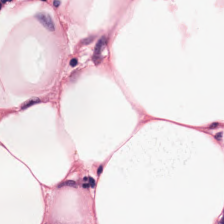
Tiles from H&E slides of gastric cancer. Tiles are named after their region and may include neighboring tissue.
Adipose tissue.
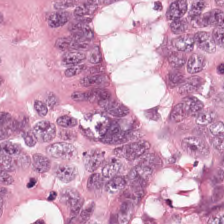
Tumor epithelium.
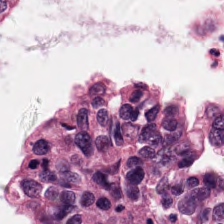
Tumor epithelium.
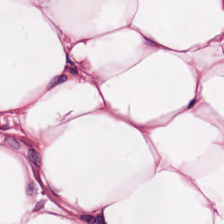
Adipose tissue.
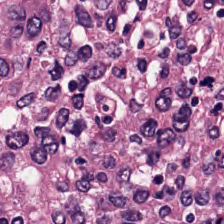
Tumor epithelium.
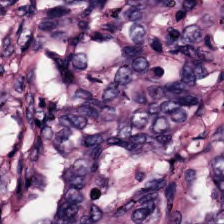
Tumor epithelium.
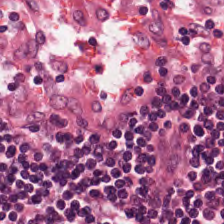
Lymphocyte aggregate.
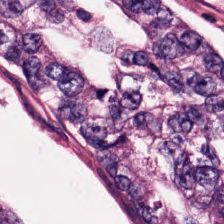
Tumor epithelium.